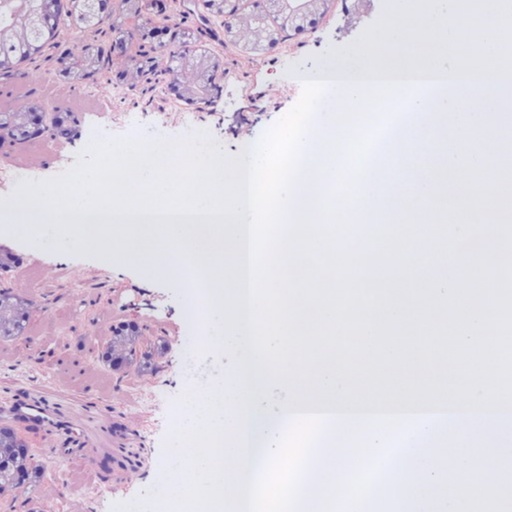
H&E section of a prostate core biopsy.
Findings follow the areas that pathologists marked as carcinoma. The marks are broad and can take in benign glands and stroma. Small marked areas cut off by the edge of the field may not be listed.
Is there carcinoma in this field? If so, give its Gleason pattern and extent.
Yes: adenocarcinoma of the prostate, Gleason patterns 4 and 3.
Pattern 4 in about 35% and pattern 3 in about 5% of the tissue.
Cribriform pattern: absent.